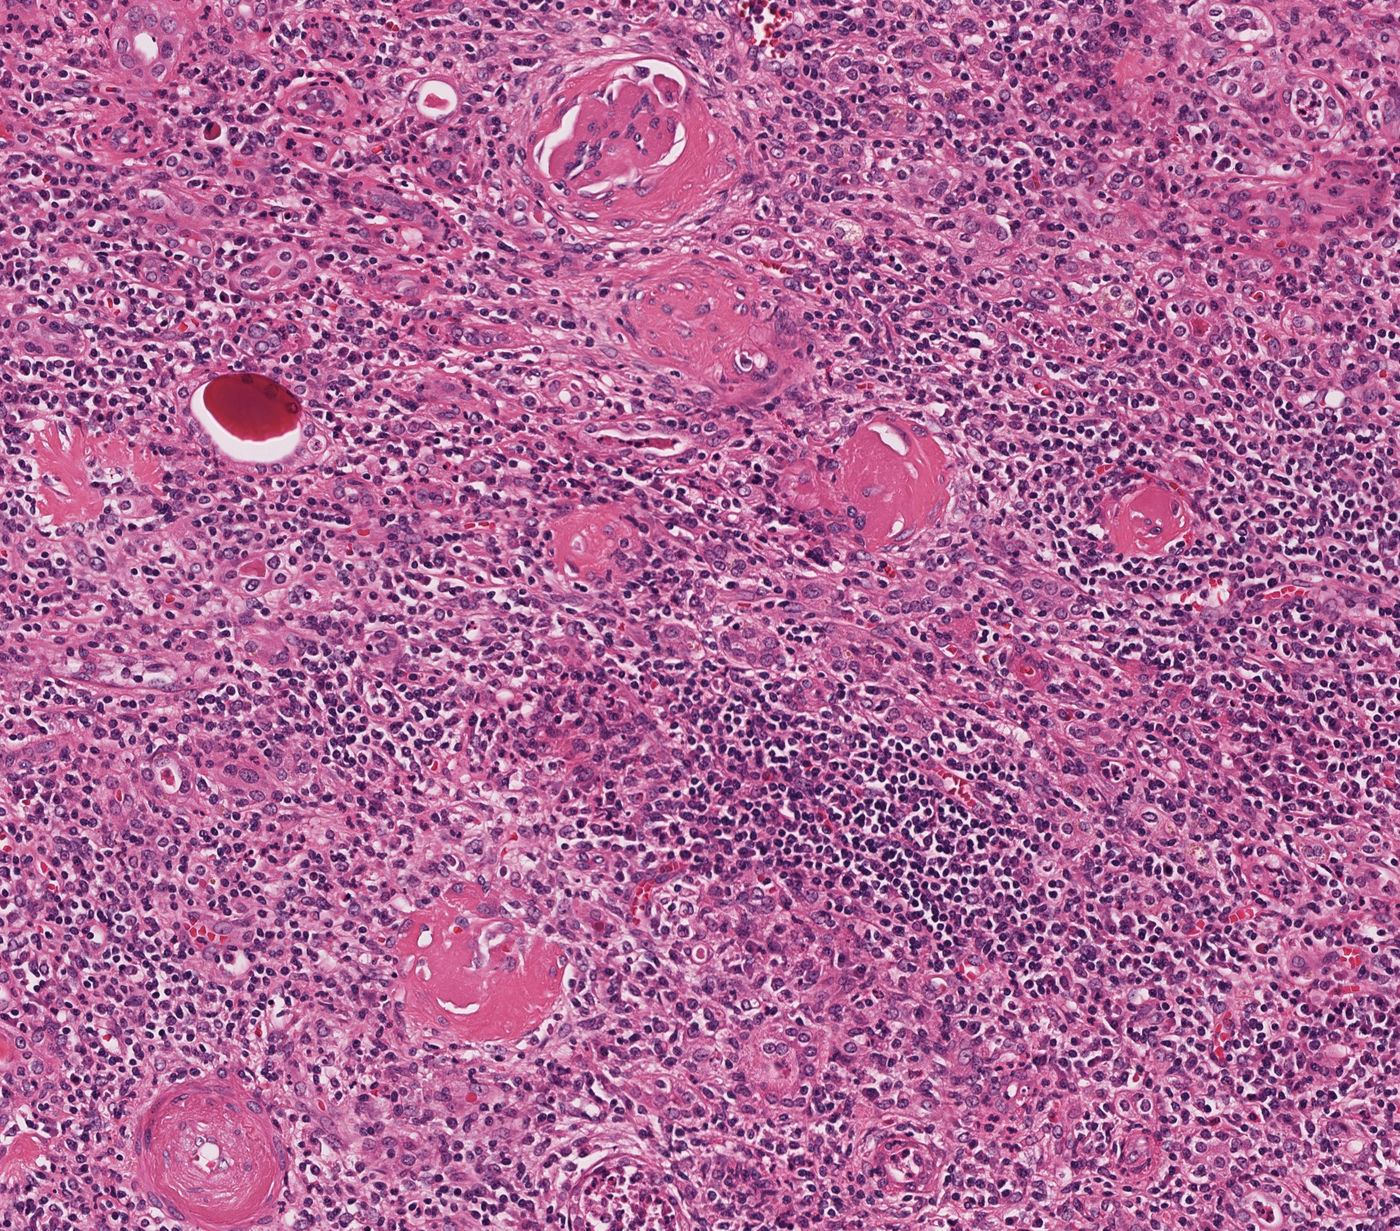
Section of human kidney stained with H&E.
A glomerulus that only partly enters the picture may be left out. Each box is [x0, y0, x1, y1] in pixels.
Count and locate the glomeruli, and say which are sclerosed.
6 glomeruli, all sclerotic.
Sclerotic:
- [141, 1076, 291, 1230]
- [388, 875, 583, 1058]
- [525, 46, 734, 235]
- [616, 261, 804, 403]
- [840, 414, 958, 558]
- [1098, 481, 1204, 564]